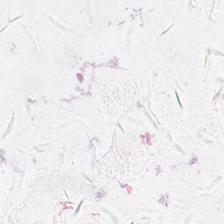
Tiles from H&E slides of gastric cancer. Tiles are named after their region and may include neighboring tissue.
Tissue type: mucin.